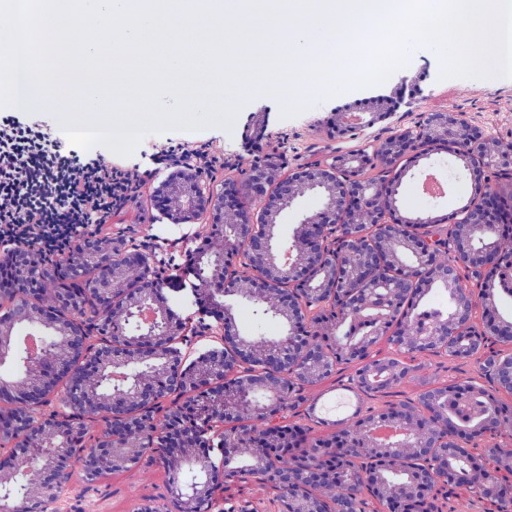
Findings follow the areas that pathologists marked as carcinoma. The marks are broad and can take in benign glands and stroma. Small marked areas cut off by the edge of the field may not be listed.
Prostate tissue from a needle core, H&E.
Prostatic adenocarcinoma, Gleason pattern 3 in about 90% of the tissue.